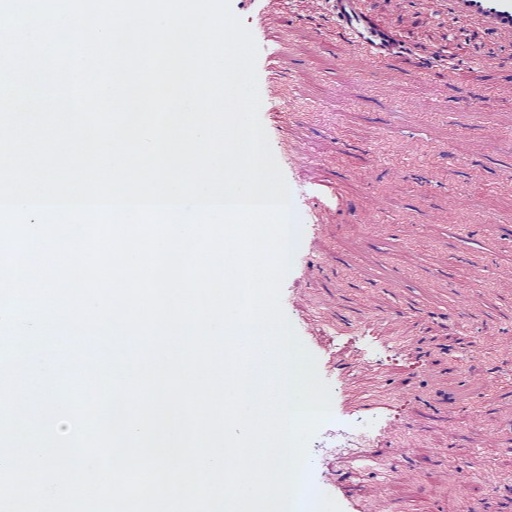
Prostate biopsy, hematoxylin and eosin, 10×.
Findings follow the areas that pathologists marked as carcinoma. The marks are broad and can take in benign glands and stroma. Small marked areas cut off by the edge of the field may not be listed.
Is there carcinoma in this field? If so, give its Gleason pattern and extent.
Benign prostatic tissue; no carcinoma.